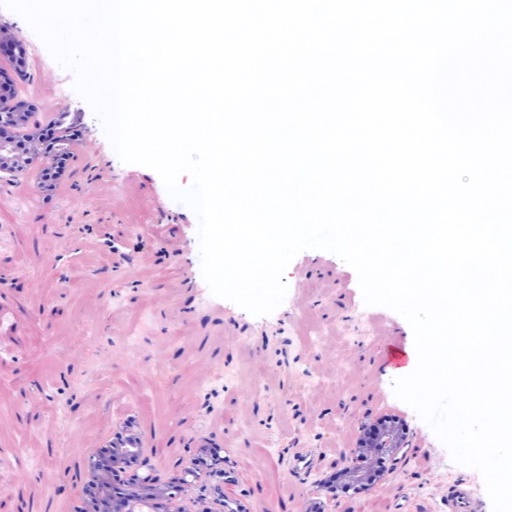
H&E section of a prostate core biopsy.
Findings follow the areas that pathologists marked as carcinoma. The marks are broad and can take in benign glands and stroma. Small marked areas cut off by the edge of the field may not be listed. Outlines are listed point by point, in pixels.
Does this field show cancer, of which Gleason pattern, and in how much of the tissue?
Yes: adenocarcinoma of the prostate, Gleason pattern 4.
Pattern 4 in about 25% of the tissue.
Pattern 4:
(0, 22) (0, 176) (11, 181) (19, 179) (40, 162) (36, 195) (41, 200) (55, 198) (76, 158) (73, 146) (83, 140) (86, 130) (81, 127) (81, 116) (67, 113) (50, 123) (45, 108) (25, 103) (27, 94) (38, 83) (37, 68) (10, 26)
(64, 497) (64, 511) (262, 511) (244, 486) (244, 460) (226, 431) (204, 431) (186, 449) (181, 466) (155, 472) (150, 428) (136, 410) (122, 410) (93, 431)
(463, 507) (441, 481) (441, 474) (416, 448) (420, 435) (391, 410) (373, 413) (368, 422) (362, 421) (341, 442) (331, 462) (308, 482) (305, 500) (301, 500) (301, 511) (463, 511)